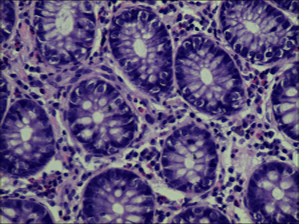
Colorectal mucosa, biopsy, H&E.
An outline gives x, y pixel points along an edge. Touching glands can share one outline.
Findings: bland colorectal crypts without dysplasia.
Glands:
12,0 0,0 0,42 7,38 14,20
31,100 15,102 0,125 0,171 9,177 36,173 53,154 51,127 43,109
0,201 0,223 51,223 48,212 37,203 24,199
38,0 34,18 39,27 35,49 42,59 58,64 85,59 89,55 94,16 88,1
82,81 72,92 70,107 64,112 71,134 96,156 116,152 131,140 137,117 107,82
87,185 82,209 85,223 152,223 154,196 130,171 109,169
136,6 112,19 111,48 131,79 158,99 172,81 170,39 149,7
191,123 169,136 162,153 162,173 172,188 201,192 214,177 217,146 206,130
222,214 223,210 222,208 213,205 211,207 197,207 193,210 189,208 184,212 176,215 173,218 171,223 229,223
191,35 178,48 175,62 182,95 200,111 224,120 243,95 237,69 211,40 200,33
224,0 220,12 223,31 242,56 269,62 298,51 298,26 263,0
258,167 250,178 249,190 244,198 253,223 298,223 298,171 293,172 284,162 270,162
294,62 276,81 271,101 278,128 298,140 298,62